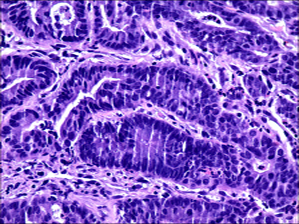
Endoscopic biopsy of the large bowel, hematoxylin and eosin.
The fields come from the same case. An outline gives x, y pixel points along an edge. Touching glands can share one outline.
Tumor epithelium in the picture above:
(45, 62) (21, 55) (0, 60) (0, 106) (20, 104) (35, 88) (46, 87) (52, 71) (44, 66)
(0, 131) (17, 149) (16, 155) (26, 157) (50, 143) (57, 149) (62, 141) (68, 145) (90, 111) (127, 109) (133, 105) (130, 100) (140, 96) (198, 122) (203, 134) (225, 143) (204, 143) (166, 122) (135, 113) (113, 124) (91, 124) (79, 138) (80, 156) (87, 164) (137, 176) (171, 176) (210, 189) (224, 179) (280, 211) (294, 212) (298, 175) (287, 167) (278, 144) (264, 136) (258, 142) (254, 131) (242, 128) (235, 115) (214, 108) (216, 95) (207, 84) (193, 83) (175, 69) (79, 69) (62, 85) (54, 109) (44, 106) (41, 120) (32, 110) (19, 111)
(0, 199) (0, 223) (99, 223) (90, 211) (79, 207) (76, 202) (59, 201) (53, 197) (46, 201) (37, 195) (25, 199)
(2, 0) (10, 4) (7, 11) (23, 35) (77, 42) (86, 30) (83, 0)
(93, 0) (96, 38) (116, 49) (138, 42) (139, 13) (175, 22) (203, 50) (206, 43) (217, 43) (219, 51) (250, 63) (275, 55) (278, 47) (270, 34) (241, 15) (244, 12) (283, 18) (287, 31) (298, 35) (298, 0)
(120, 201) (126, 211) (122, 223) (275, 223) (255, 203) (243, 199) (211, 203) (149, 195) (128, 203)
(298, 52) (285, 54) (280, 63) (275, 60) (271, 61) (262, 71) (265, 74) (271, 75) (276, 80) (298, 88)
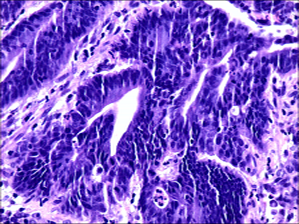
Tumor epithelium in the picture above:
(0, 106) (51, 78) (64, 44) (111, 0) (0, 0)
(298, 0) (169, 0) (78, 87) (67, 124) (9, 152) (21, 160) (17, 193) (43, 203) (54, 184) (62, 209) (104, 211) (139, 169) (143, 223) (243, 223) (244, 181) (194, 156) (255, 170) (237, 129) (251, 126) (261, 146) (267, 65) (298, 65)
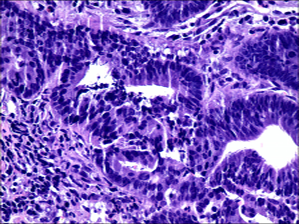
Tumor epithelium in the picture above:
(0, 0) (0, 83) (28, 98) (41, 60) (66, 62) (56, 109) (104, 145) (92, 151) (105, 176) (149, 194) (146, 223) (298, 223) (298, 107) (258, 95) (203, 116) (195, 71)
(142, 0) (143, 4) (153, 13) (153, 21) (166, 26) (184, 15) (203, 8) (207, 0)
(298, 36) (287, 31) (273, 35) (265, 33) (250, 39) (248, 46) (238, 52) (235, 64) (261, 77) (278, 79) (298, 88)
The findings are those of colorectal adenocarcinoma.